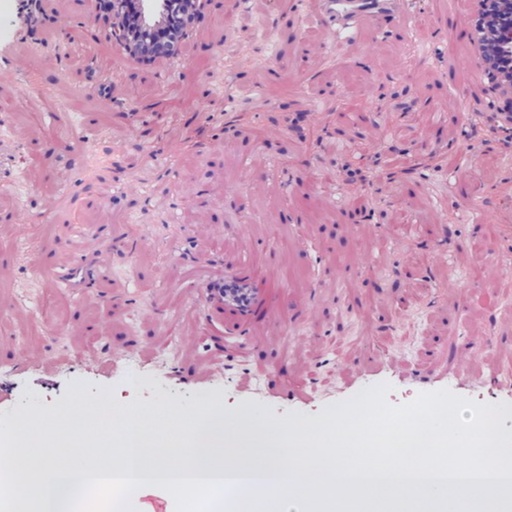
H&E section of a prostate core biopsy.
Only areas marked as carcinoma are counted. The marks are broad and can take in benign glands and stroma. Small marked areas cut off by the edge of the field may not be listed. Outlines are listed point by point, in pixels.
Benign prostatic tissue; no carcinoma.